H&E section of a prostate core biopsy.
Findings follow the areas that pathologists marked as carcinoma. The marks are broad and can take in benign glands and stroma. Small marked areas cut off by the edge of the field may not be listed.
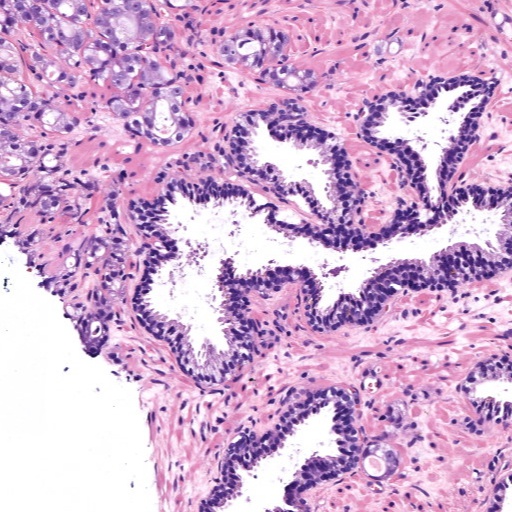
Adenocarcinoma, Gleason pattern 4 in about 15% of the tissue.